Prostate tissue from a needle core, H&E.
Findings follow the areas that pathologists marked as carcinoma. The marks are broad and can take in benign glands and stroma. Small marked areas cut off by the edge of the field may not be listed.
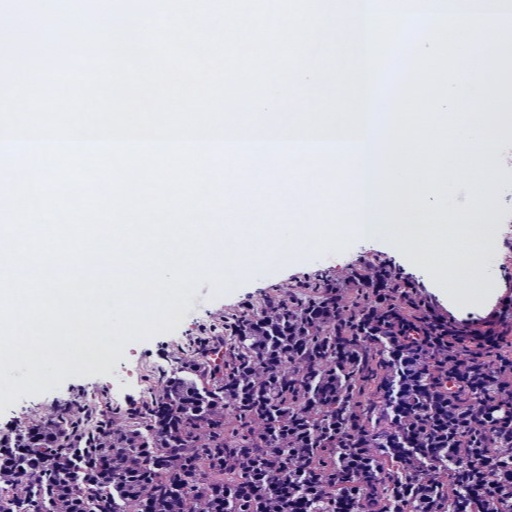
Diagnosis: adenocarcinoma of the prostate
Gleason pattern 5: nearly all of the tissue